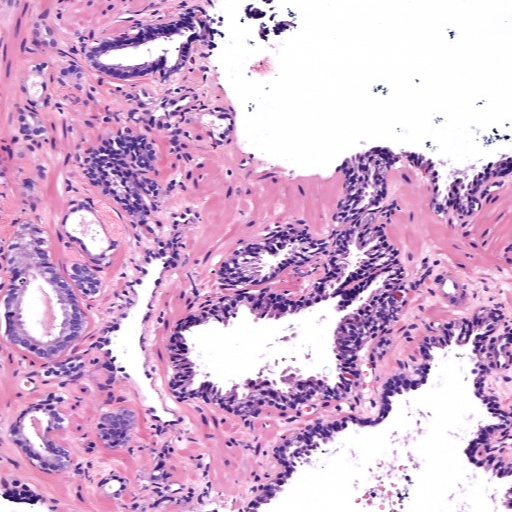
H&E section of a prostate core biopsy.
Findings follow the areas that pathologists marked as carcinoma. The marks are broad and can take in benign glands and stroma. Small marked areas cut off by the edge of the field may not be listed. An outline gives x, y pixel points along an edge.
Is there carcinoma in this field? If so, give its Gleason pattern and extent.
Yes: adenocarcinoma, Gleason pattern 3.
Pattern 3 in about 10% of the tissue.
Pattern 3:
(81, 199) (48, 218) (16, 221) (20, 225) (6, 248) (6, 269) (12, 280) (4, 302) (5, 337) (36, 352) (42, 359) (41, 367) (66, 351) (87, 322) (84, 295) (64, 275) (62, 260) (71, 257) (90, 266) (107, 267) (117, 253) (106, 222) (90, 202)
(37, 384) (36, 399) (16, 415) (7, 431) (7, 439) (21, 452) (32, 468) (47, 475) (64, 474) (72, 468) (76, 460) (71, 452) (57, 446) (49, 436) (51, 432) (65, 432) (69, 428) (70, 420) (66, 414) (61, 413) (60, 407) (67, 403) (71, 396) (66, 391) (47, 394)